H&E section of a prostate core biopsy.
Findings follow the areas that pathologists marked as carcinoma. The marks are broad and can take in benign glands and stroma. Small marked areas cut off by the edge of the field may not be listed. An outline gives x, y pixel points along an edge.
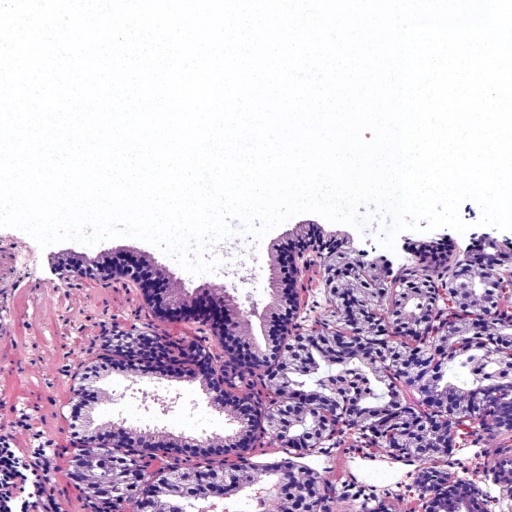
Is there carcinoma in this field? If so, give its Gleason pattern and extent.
Yes: adenocarcinoma of the prostate, Gleason pattern 4.
Pattern 4 in about 40% of the tissue.
No cribriform glands.
Pattern 4:
62,469 69,485 85,497 119,511 232,511 237,496 247,496 253,511 377,511 381,506 349,471 322,481 316,471 293,460 245,465 217,460 148,475 117,446 87,442 69,454
262,444 284,456 422,462 511,433 511,268 398,276 376,247 341,249 322,272 322,306 264,370